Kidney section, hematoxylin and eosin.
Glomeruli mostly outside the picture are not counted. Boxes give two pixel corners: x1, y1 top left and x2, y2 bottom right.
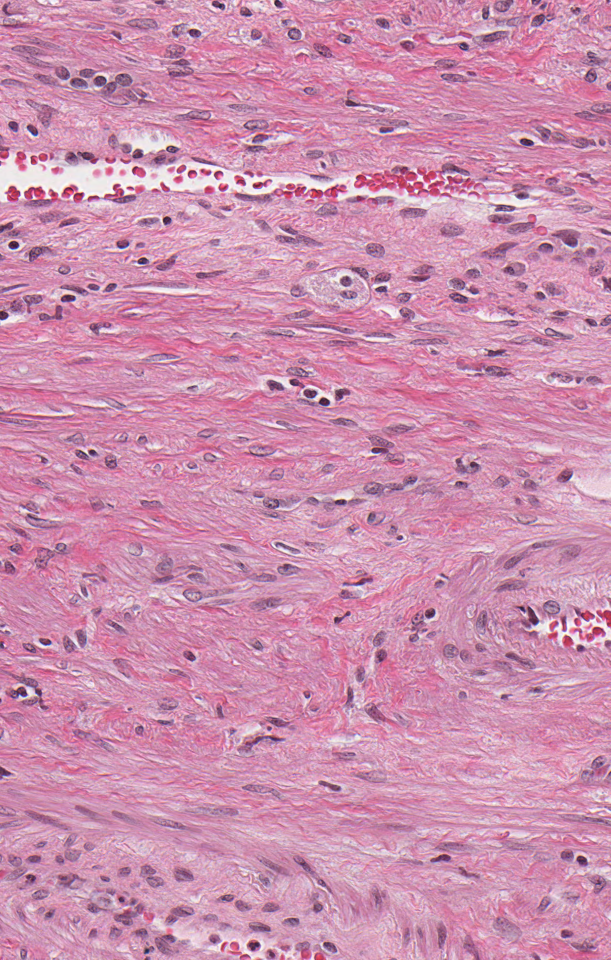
This field holds no glomerulus.